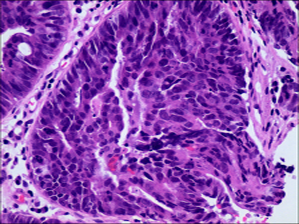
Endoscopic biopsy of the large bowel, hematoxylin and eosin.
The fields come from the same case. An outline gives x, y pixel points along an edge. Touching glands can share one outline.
Tumor in the picture above:
67,0 0,0 0,33 17,25 30,33 15,33 5,42 0,118 33,88 63,48 70,21
0,211 0,223 59,223 57,219 45,219 43,217 38,219 11,213 4,209
110,14 34,123 35,185 73,210 219,223 201,196 235,215 221,180 235,204 270,215 292,167 263,157 245,130 245,54 220,1 130,0
243,0 245,9 254,13 274,47 285,50 292,63 298,65 298,25 287,0
285,75 281,80 282,89 278,102 281,106 291,111 298,111 298,83 295,83 288,75
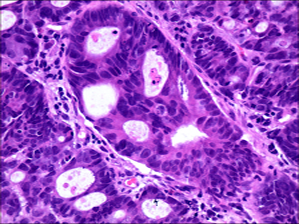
Tumor in the picture above:
0,54 22,63 30,63 38,48 38,38 32,32 32,27 41,26 46,17 57,21 89,0 70,0 61,7 54,6 50,0 17,0 0,6 0,9 11,10 17,18 11,27 0,31
0,72 0,155 28,151 19,165 29,174 22,188 27,211 48,203 76,223 201,223 184,217 188,208 154,186 135,200 119,195 112,168 96,151 74,148 69,125 46,114 42,85 16,68
0,192 0,208 5,209 9,214 17,215 20,210 20,206 15,195 7,190
76,18 65,74 83,115 119,154 234,198 255,169 242,131 155,24 112,6
154,0 155,7 163,12 163,16 166,20 176,21 181,26 179,28 175,29 176,30 175,37 183,45 187,34 187,31 183,26 183,18 182,16 176,13 171,12 168,8 166,0
190,8 191,14 202,15 205,17 210,16 214,11 211,5 215,0 199,0 197,5
230,0 229,16 251,31 247,48 267,53 265,67 246,86 248,67 239,61 228,42 215,37 212,28 203,23 198,25 191,50 195,62 219,82 224,95 232,98 232,92 240,90 247,107 262,111 250,117 267,125 270,121 263,114 279,118 286,104 298,101 298,0 288,0 284,6 272,6 267,0
287,175 279,178 271,177 255,193 259,211 266,215 262,219 263,223 298,223 298,183
267,132 267,136 278,142 287,157 298,161 298,120 292,120 282,129
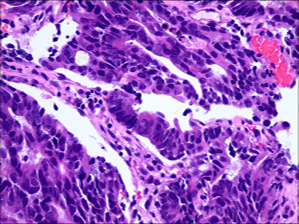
Tumor in the picture above:
0,1 8,3 12,6 8,9 9,12 25,13 34,6 46,0 0,0
0,46 0,62 12,61 15,57 22,57 28,60 32,58 30,54 23,50 6,49
0,80 0,223 124,223 120,190 134,217 135,201 116,167 90,156 32,97
66,0 63,11 78,24 76,33 42,65 118,85 106,101 117,120 147,137 166,158 186,152 191,159 186,172 155,202 164,223 278,223 281,183 298,179 298,168 288,163 277,140 255,144 241,130 206,128 187,109 191,129 182,131 175,118 172,127 162,113 134,108 143,92 190,104 197,94 187,80 160,66 132,40 195,77 205,110 211,103 244,106 254,120 268,125 280,94 271,70 252,64 253,51 226,28 204,23 162,0
233,0 229,8 234,15 261,14 276,27 287,30 285,42 291,49 293,67 298,68 298,0 282,0 277,9 262,6 256,0
Diagnosis: adenocarcinoma.